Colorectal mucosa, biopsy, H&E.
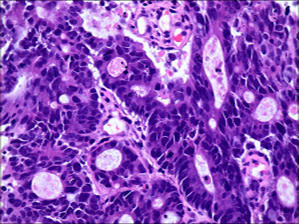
Impression: colorectal adenocarcinoma.